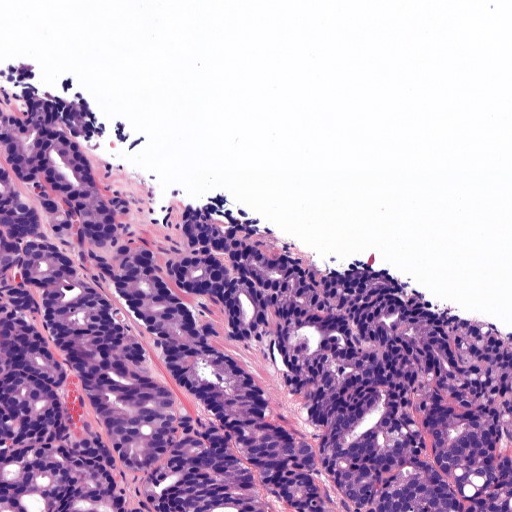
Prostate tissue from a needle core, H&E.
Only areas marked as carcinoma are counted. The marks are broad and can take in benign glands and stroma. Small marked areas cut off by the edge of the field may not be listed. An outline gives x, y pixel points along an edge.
Diagnosis: adenocarcinoma
Gleason pattern 4: about 45% of the tissue
Cribriform glands are present.
Pattern 4:
0,374 0,511 125,511 126,496 105,467 118,468 97,431 69,438 45,383 21,369
0,228 0,275 18,261 22,282 41,290 54,348 132,472 147,473 142,487 150,503 163,511 270,511 256,476 232,457 229,435 208,417 176,410 178,395 148,359 142,334 79,276 67,252 39,239 16,247
278,310 273,359 293,406 307,408 304,424 318,437 334,498 353,511 511,511 511,455 497,455 503,423 495,410 448,414 429,399 417,422 406,399 418,356 406,341 386,338 363,348 334,316 297,304